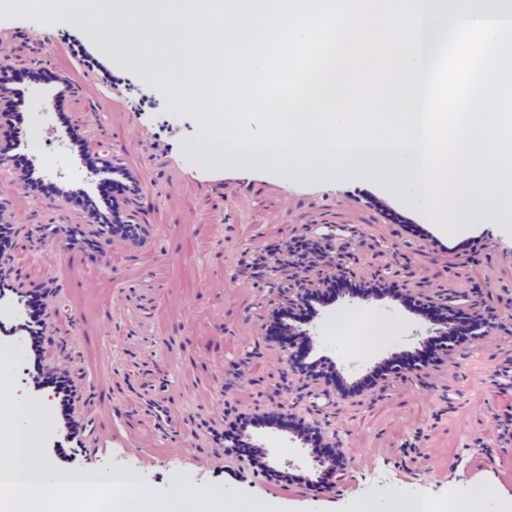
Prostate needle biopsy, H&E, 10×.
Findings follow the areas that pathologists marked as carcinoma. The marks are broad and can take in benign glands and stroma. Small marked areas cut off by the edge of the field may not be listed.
Benign prostatic tissue; no carcinoma.